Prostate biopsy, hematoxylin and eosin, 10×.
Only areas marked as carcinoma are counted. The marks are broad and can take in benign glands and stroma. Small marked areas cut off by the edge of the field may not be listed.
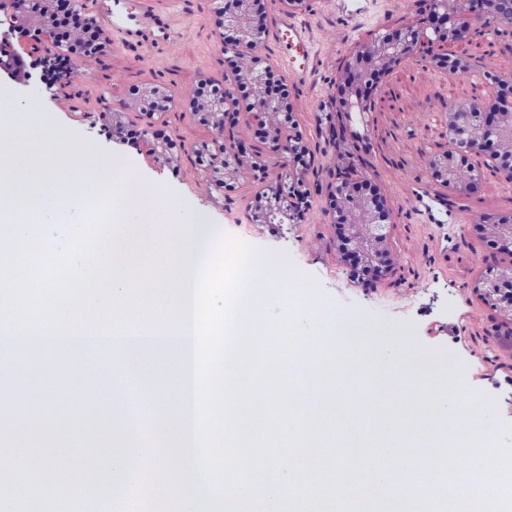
Adenocarcinoma, Gleason pattern 4 in nearly all of the tissue.